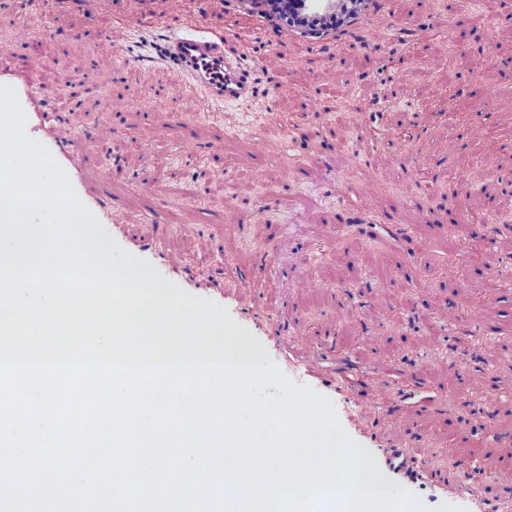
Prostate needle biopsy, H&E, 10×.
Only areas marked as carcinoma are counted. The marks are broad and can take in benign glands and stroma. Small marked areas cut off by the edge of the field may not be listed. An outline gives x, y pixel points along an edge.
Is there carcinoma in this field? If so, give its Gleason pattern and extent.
No carcinoma. Benign prostate.